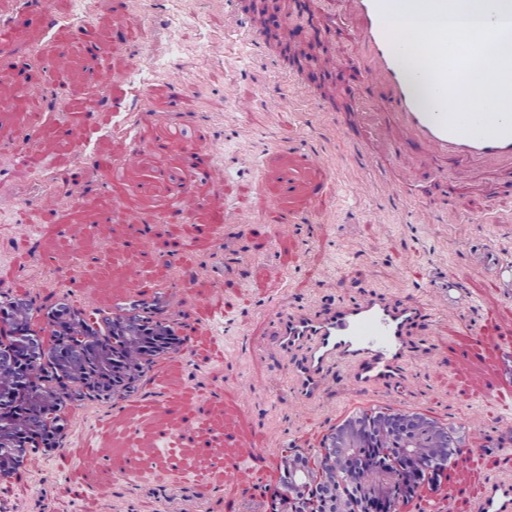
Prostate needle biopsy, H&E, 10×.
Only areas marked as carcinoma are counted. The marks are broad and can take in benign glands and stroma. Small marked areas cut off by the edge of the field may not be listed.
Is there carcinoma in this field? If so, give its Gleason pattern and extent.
Yes: prostatic adenocarcinoma, Gleason pattern 4.
Pattern 4 in about 15% of the tissue.